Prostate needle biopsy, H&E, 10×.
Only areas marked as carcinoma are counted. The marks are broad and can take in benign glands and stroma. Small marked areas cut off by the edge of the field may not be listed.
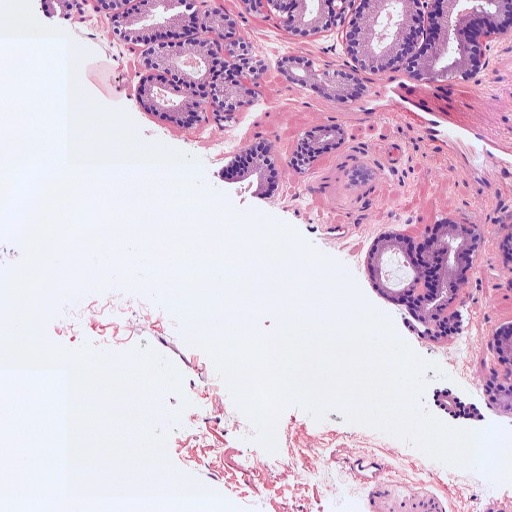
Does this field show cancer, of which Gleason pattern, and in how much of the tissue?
Yes: prostatic adenocarcinoma, Gleason pattern 3.
Pattern 3 in about 55% of the tissue.